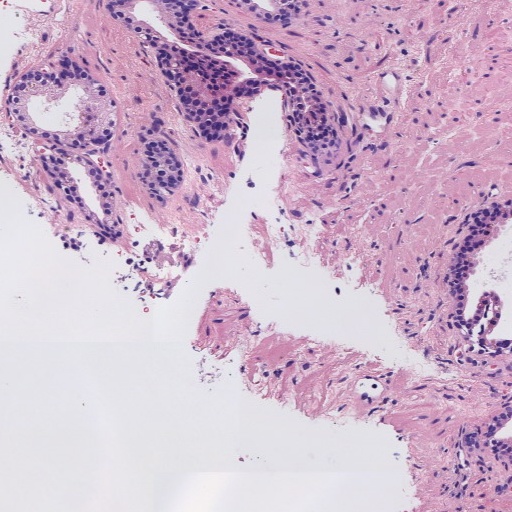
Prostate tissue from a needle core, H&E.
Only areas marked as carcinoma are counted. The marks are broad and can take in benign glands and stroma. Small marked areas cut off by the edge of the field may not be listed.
Benign prostatic tissue; no carcinoma.